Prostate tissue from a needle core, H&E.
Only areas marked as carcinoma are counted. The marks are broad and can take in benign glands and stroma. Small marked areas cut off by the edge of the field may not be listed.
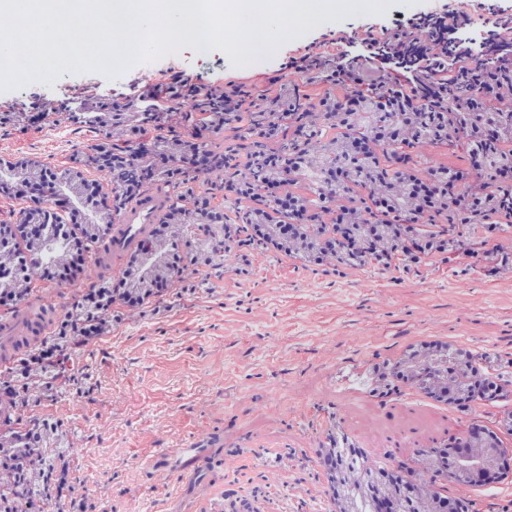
Diagnosis: prostatic adenocarcinoma
Gleason pattern 4: about 65% of the tissue